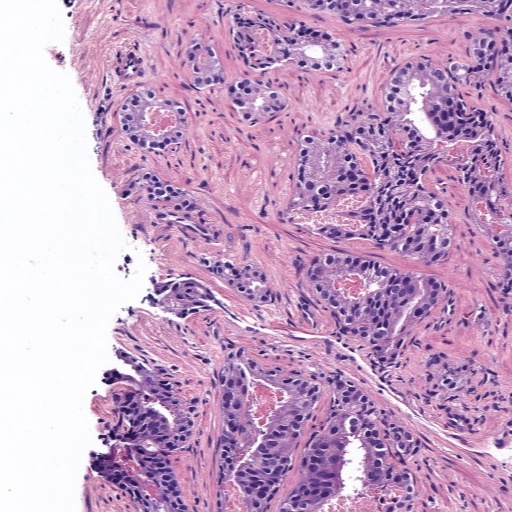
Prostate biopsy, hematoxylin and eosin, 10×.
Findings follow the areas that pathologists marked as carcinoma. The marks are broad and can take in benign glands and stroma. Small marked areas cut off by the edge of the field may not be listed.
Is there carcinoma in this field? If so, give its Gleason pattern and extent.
Yes: adenocarcinoma, Gleason pattern 4.
Pattern 4 in about 35% of the tissue.